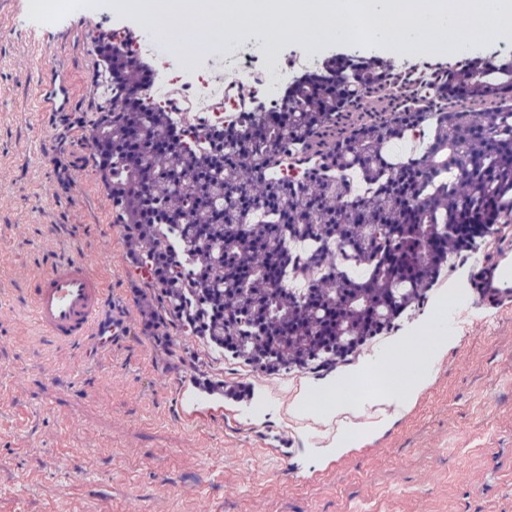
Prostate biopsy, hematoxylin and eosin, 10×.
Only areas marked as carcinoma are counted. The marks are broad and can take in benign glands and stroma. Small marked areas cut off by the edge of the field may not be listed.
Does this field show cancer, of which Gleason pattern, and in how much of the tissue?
Yes: prostatic adenocarcinoma, Gleason pattern 4.
Pattern 4 in about 45% of the tissue.
There is a cribriform component.